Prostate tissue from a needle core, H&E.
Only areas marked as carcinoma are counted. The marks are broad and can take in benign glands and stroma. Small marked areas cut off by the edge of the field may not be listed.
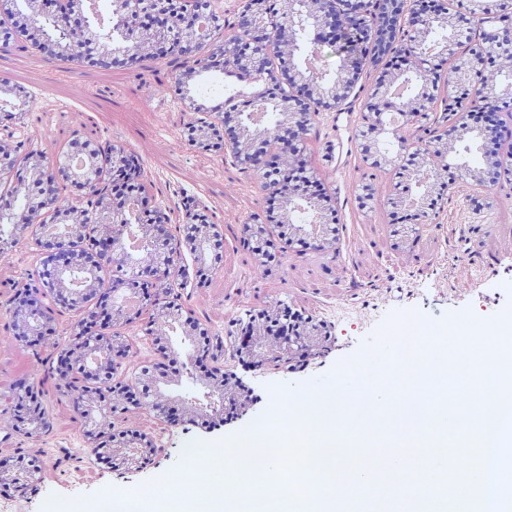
Adenocarcinoma of the prostate, Gleason pattern 3 in nearly all of the tissue.